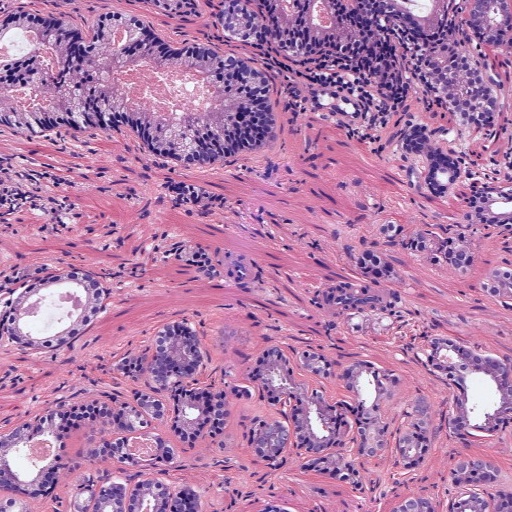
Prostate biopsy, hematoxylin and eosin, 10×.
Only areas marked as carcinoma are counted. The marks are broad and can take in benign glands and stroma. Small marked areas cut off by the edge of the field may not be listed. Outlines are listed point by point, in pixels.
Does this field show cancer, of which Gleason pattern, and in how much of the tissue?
Yes: adenocarcinoma, Gleason pattern 3.
Pattern 3 in about 30% of the tissue.
Pattern 3:
0,415 0,511 236,511 295,493 328,511 511,511 509,469 441,430 417,380 318,325 233,344 168,306